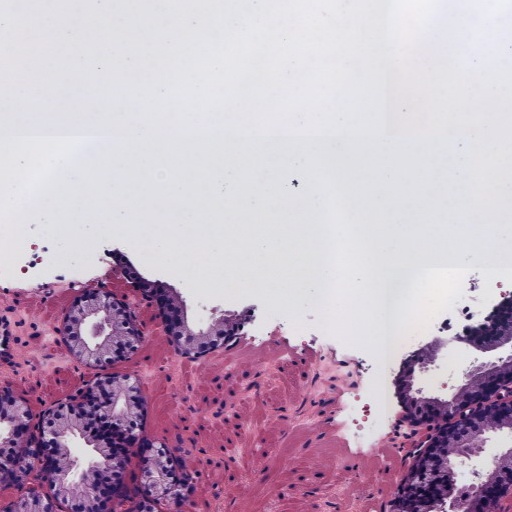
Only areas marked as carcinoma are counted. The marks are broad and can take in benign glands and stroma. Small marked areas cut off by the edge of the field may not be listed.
Prostate tissue from a needle core, H&E.
No carcinoma. Benign prostate.